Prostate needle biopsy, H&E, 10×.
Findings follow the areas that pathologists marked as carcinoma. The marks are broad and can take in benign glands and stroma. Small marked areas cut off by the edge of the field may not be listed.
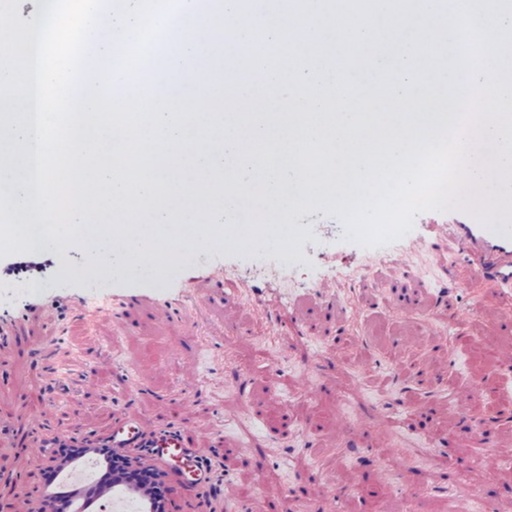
No carcinoma. Benign prostate.